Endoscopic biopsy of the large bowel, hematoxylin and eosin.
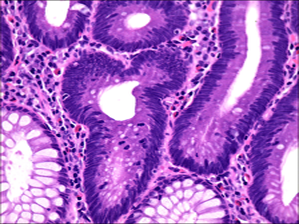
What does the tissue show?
Low-grade dysplasia (intraepithelial neoplasia).